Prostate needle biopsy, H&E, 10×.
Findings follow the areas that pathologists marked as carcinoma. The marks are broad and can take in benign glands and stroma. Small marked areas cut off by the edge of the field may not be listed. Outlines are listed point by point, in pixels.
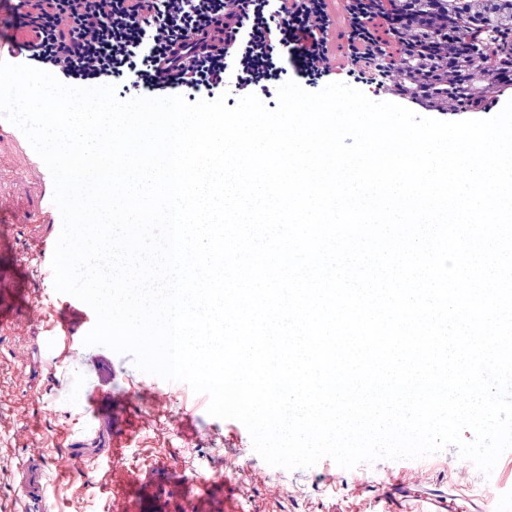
Prostatic adenocarcinoma, Gleason pattern 4 in about 15% of the tissue.
Cribriform pattern: absent.
Pattern 4:
377,0 407,50 396,64 398,93 430,110 472,112 511,87 511,59 504,53 511,0